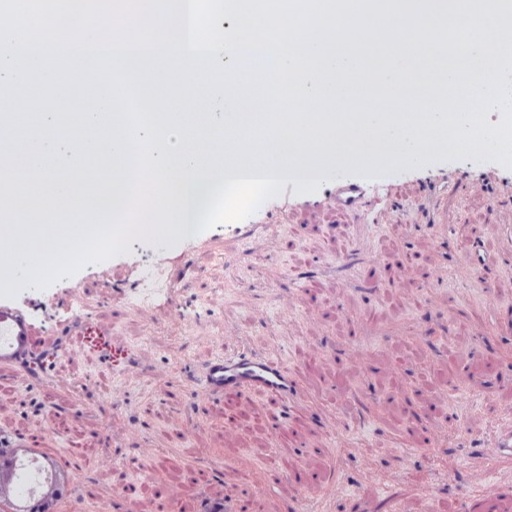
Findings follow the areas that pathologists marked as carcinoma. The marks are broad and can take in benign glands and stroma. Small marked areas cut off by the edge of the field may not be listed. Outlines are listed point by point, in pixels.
H&E section of a prostate core biopsy.
Adenocarcinoma, Gleason pattern 3 in under 5% of the tissue.
Pattern 3:
16,433 0,474 0,511 50,511 73,485 71,468 56,450 40,441 21,440
0,307 0,325 12,326 12,339 6,345 5,349 0,349 0,373 3,375 3,387 7,393 7,396 8,395 11,399 14,399 14,393 16,391 16,368 18,367 20,357 22,356 23,338 25,338 25,324 23,321 22,312 16,307